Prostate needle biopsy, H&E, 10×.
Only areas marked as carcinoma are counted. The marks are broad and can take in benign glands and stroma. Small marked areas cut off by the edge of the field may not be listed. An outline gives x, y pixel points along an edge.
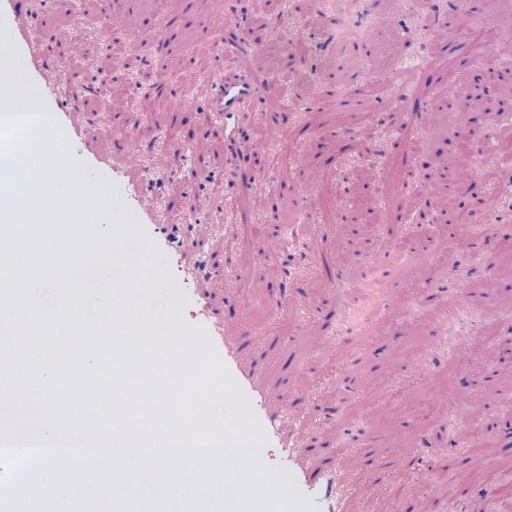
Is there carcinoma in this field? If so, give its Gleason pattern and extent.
Benign prostatic tissue; no carcinoma.